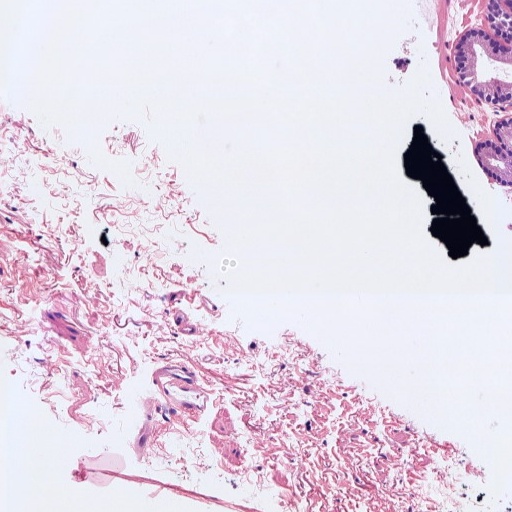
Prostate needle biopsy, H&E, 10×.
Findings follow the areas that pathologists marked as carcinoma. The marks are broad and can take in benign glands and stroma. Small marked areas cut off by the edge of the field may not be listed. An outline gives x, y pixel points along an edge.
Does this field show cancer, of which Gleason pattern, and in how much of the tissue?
Yes: prostatic adenocarcinoma, Gleason pattern 3.
Pattern 3 in about 5% of the tissue.
Pattern 3:
(469, 0) (462, 15) (470, 103) (491, 151) (511, 171) (511, 78) (480, 74) (481, 63) (511, 68) (511, 0)